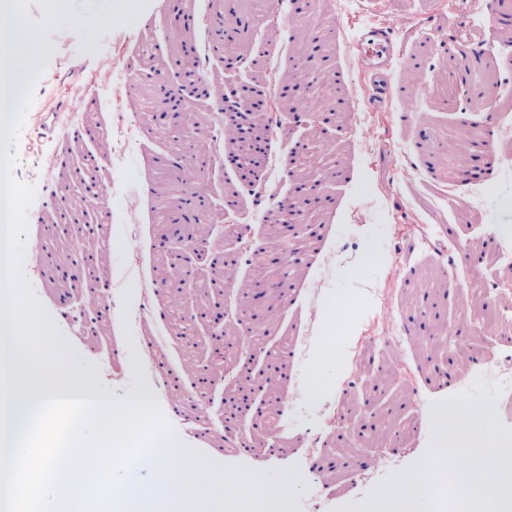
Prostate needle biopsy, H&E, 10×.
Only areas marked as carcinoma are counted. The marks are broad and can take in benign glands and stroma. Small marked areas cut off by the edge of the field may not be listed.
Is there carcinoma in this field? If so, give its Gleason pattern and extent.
Benign prostatic tissue; no carcinoma.